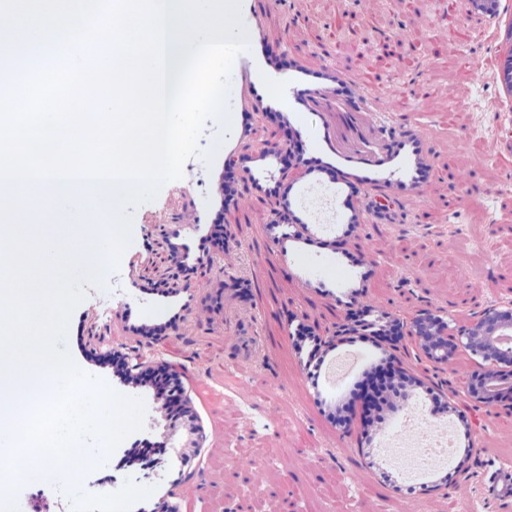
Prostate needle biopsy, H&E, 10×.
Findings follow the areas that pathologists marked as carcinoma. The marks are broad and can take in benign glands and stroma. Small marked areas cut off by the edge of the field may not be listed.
Adenocarcinoma, Gleason pattern 3 in under 5% of the tissue.